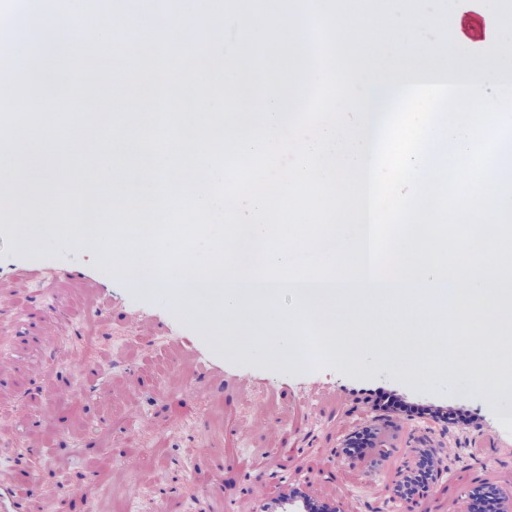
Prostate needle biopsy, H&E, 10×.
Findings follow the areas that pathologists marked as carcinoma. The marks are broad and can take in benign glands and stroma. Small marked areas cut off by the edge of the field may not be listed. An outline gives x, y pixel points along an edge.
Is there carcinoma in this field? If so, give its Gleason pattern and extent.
Benign prostatic tissue; no carcinoma.